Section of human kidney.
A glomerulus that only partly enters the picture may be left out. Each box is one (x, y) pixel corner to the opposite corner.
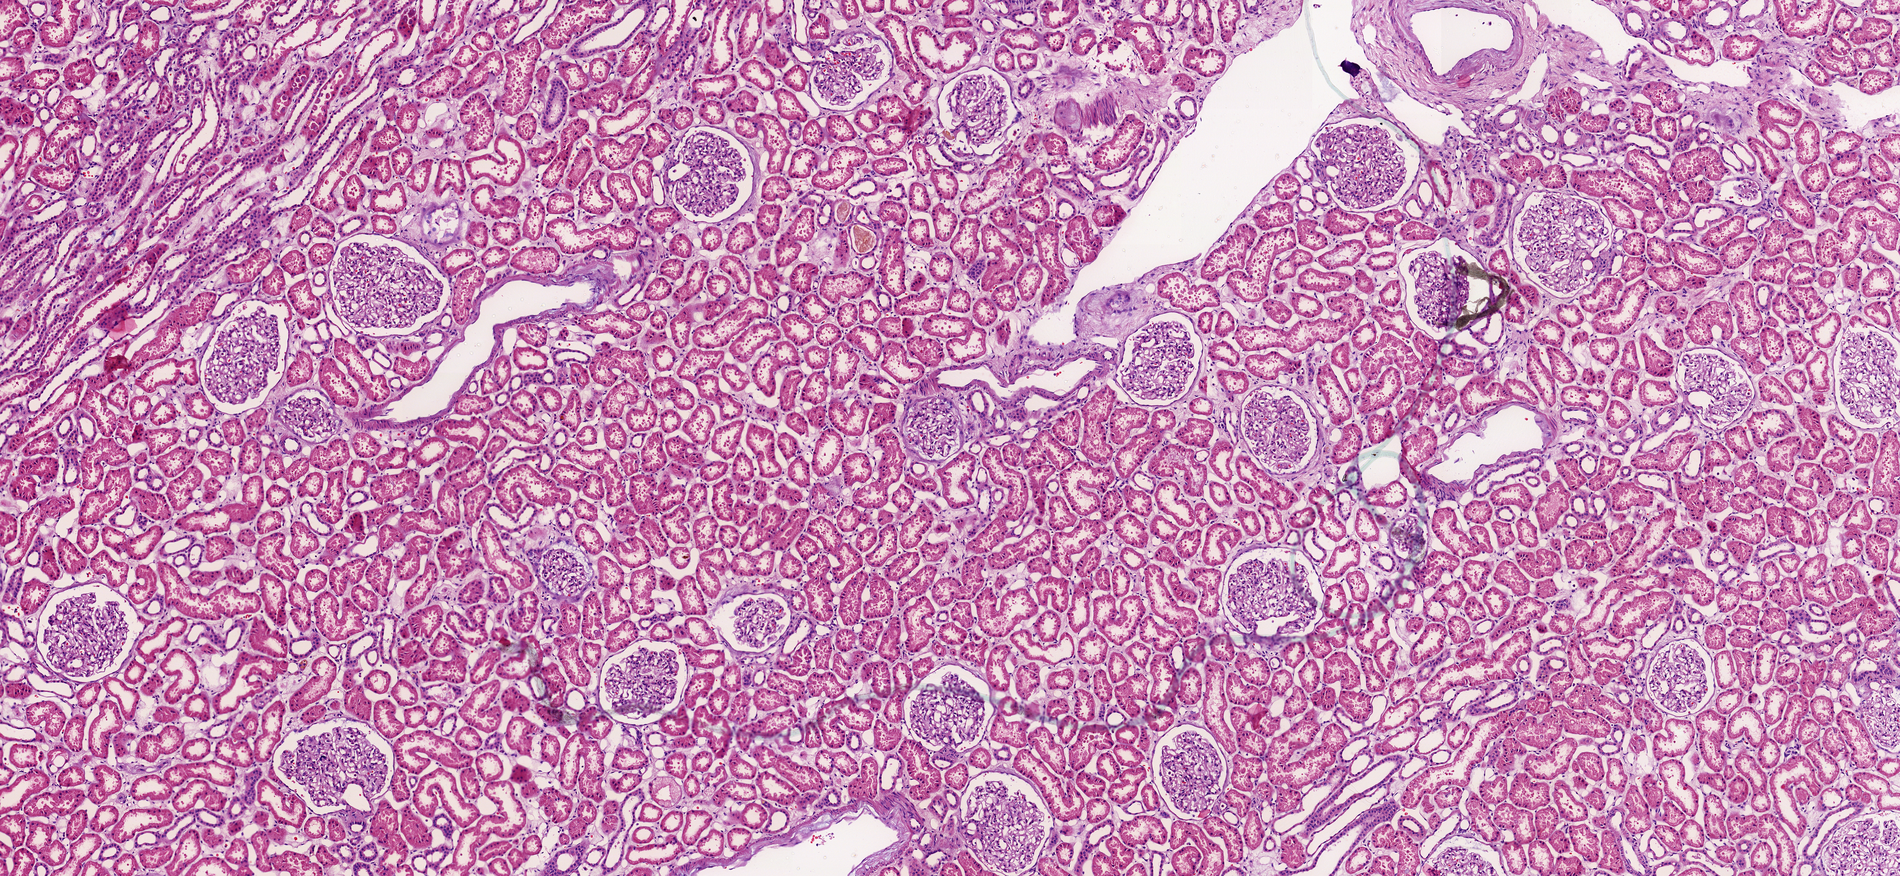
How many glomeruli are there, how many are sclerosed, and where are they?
26 glomeruli, none sclerosed.
Normal:
- (39, 583) to (154, 685)
- (198, 296) to (294, 418)
- (270, 712) to (402, 818)
- (271, 385) to (343, 446)
- (326, 232) to (454, 348)
- (540, 543) to (596, 601)
- (597, 636) to (690, 727)
- (663, 124) to (758, 225)
- (710, 591) to (794, 657)
- (807, 27) to (897, 114)
- (900, 661) to (995, 755)
- (901, 395) to (965, 465)
- (938, 65) to (1020, 159)
- (959, 770) to (1059, 875) (cut by the edge)
- (1112, 307) to (1203, 408)
- (1152, 722) to (1228, 825)
- (1215, 544) to (1334, 647)
- (1235, 382) to (1324, 475)
- (1309, 113) to (1421, 216)
- (1387, 508) to (1429, 566)
- (1398, 234) to (1493, 340)
- (1505, 189) to (1614, 297)
- (1644, 635) to (1717, 716)
- (1675, 346) to (1758, 430)
- (1718, 177) to (1766, 211)
- (1832, 322) to (1899, 433) (cut by the edge)